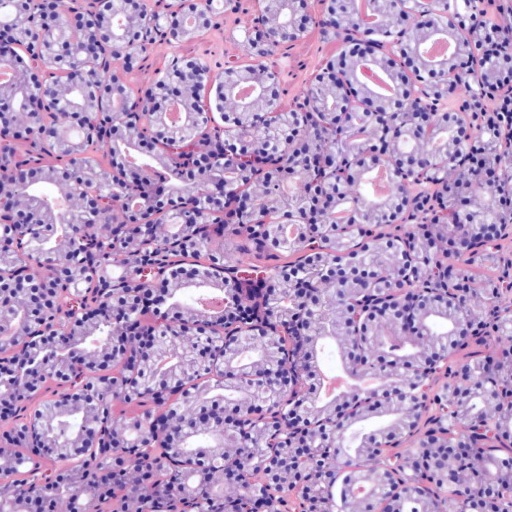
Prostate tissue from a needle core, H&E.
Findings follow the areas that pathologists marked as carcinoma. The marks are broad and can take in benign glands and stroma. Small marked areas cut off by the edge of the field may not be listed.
Prostatic adenocarcinoma, Gleason pattern 4 in nearly all of the tissue.
No cribriform glands.